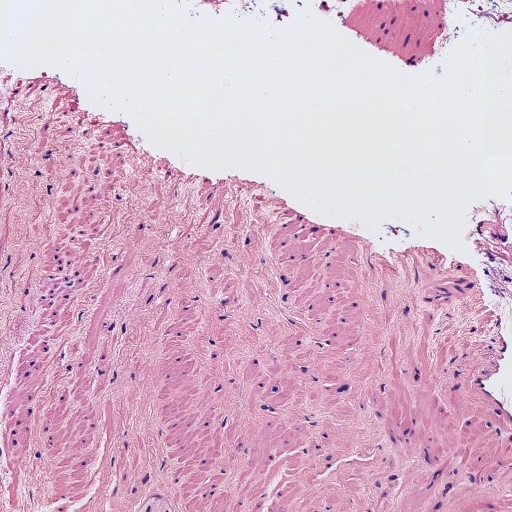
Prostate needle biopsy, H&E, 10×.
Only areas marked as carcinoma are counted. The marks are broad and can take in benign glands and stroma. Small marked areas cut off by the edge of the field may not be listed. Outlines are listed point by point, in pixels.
No carcinoma. Benign prostate.